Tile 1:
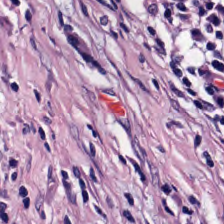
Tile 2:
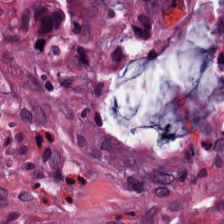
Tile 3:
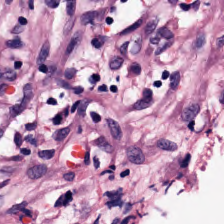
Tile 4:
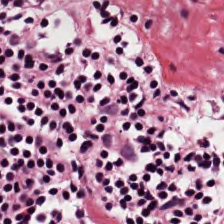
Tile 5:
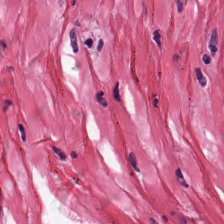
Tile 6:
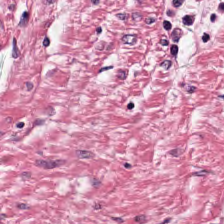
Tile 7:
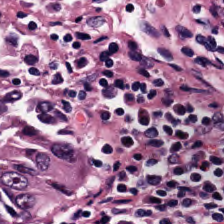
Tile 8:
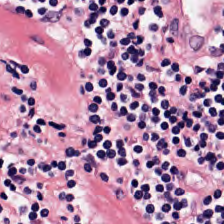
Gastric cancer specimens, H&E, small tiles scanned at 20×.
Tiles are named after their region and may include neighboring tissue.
Tile 1: stroma.
Tile 2: tumor epithelium.
Tile 3: stroma.
Tile 4: lymphocyte aggregate.
Tile 5: muscle.
Tile 6: muscle.
Tile 7: lymphocyte aggregate.
Tile 8: lymphocyte aggregate.